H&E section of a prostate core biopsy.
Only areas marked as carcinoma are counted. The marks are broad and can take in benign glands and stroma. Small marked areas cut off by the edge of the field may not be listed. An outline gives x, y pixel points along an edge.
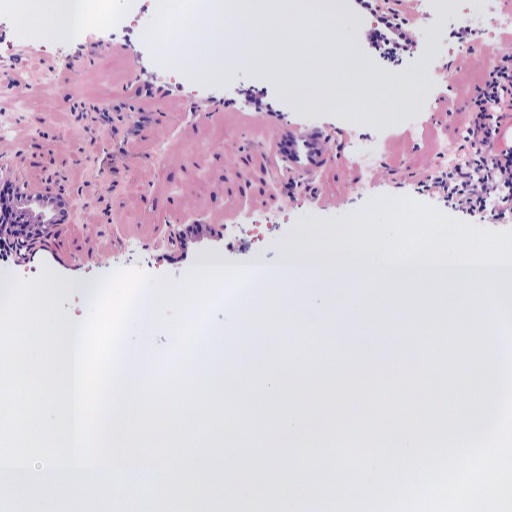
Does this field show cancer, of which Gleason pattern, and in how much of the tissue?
Benign prostatic tissue; no carcinoma.